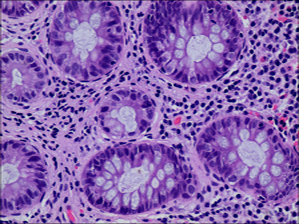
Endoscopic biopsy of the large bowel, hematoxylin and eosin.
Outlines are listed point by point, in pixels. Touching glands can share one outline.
Diagnosis: low-grade intraepithelial neoplasia.
Glands:
0,9 10,16 22,16 31,12 44,0 0,0
22,51 0,59 0,95 17,102 27,101 39,92 45,77 44,68
19,140 0,144 0,216 25,213 44,193 43,160 34,147
59,0 50,25 48,52 75,82 96,80 117,58 123,34 119,15 106,0
80,189 102,211 131,214 172,199 189,200 196,181 171,147 128,143 108,147 90,161
133,90 108,94 103,100 100,114 106,131 126,139 136,137 149,126 155,105 151,99
151,0 144,25 149,53 171,78 209,81 236,59 242,24 225,0
206,129 197,150 211,171 257,201 298,200 298,152 269,123 227,117